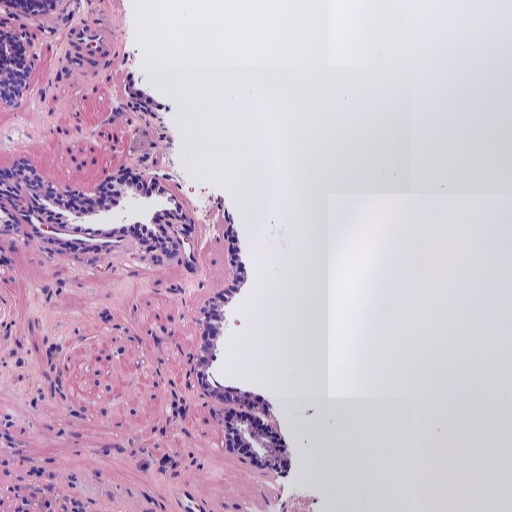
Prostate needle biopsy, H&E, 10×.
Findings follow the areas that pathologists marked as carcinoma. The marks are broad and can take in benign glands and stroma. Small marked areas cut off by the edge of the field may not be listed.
Benign prostatic tissue; no carcinoma.